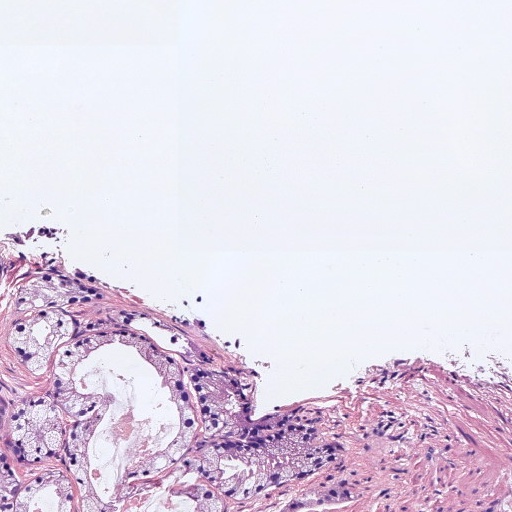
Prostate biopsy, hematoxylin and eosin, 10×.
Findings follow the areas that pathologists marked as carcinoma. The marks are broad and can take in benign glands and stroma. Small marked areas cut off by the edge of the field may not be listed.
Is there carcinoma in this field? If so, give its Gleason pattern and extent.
Yes: prostatic adenocarcinoma, Gleason pattern 3.
Pattern 3 in about 45% of the tissue.